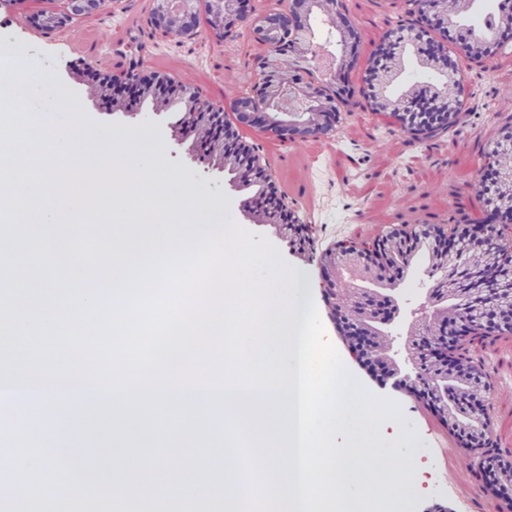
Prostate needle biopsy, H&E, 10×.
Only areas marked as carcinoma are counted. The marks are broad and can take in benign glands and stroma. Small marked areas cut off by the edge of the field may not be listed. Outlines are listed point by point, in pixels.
Diagnosis: prostatic adenocarcinoma
Gleason pattern 3: about 20% of the tissue
Pattern 3:
0,0 0,17 20,9 25,25 44,41 56,41 73,25 129,2 143,11 156,37 192,37 201,27 215,45 248,39 258,50 244,64 244,85 230,97 230,113 250,132 319,137 342,128 351,113 351,65 359,39 346,0
487,453 478,462 480,483 496,506 503,511 511,511 511,461